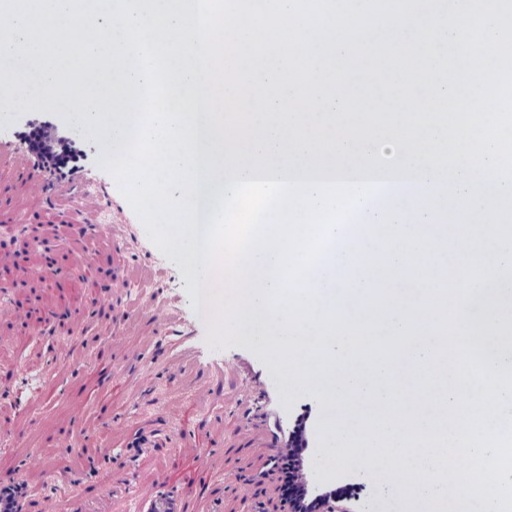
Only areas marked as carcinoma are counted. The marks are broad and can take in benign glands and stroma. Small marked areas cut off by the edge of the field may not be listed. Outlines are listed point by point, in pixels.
Prostate tissue from a needle core, H&E.
No carcinoma. Benign prostate.